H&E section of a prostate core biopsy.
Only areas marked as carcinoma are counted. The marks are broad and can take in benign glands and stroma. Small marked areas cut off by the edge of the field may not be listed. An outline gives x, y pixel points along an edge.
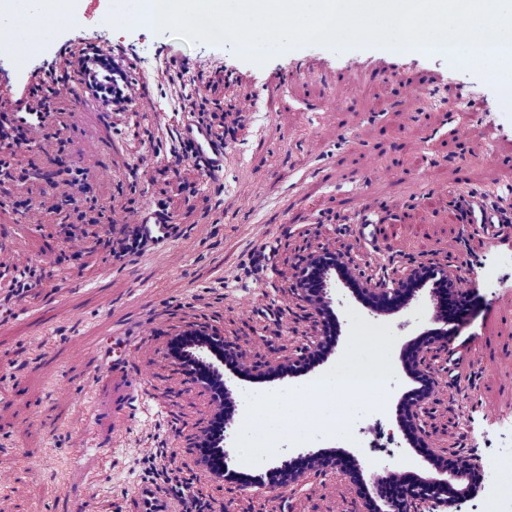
Benign prostatic tissue; no carcinoma.